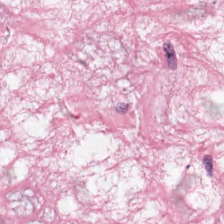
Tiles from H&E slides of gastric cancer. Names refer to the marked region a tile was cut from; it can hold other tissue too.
Tissue class: stroma.
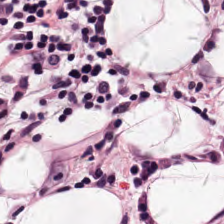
Tissue class: adipose tissue.
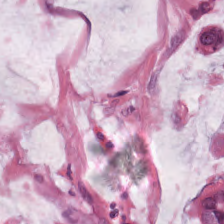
Tissue class: mucin.
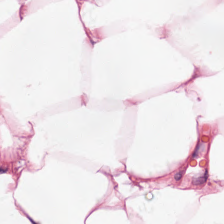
Tissue class: adipose tissue.
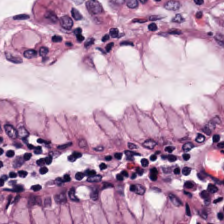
Tissue class: normal gastric mucosa.
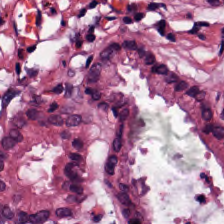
Tissue class: tumor epithelium.
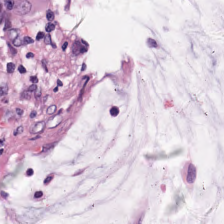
Tissue class: mucin.
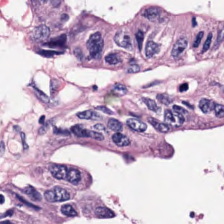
Tissue class: tumor epithelium.